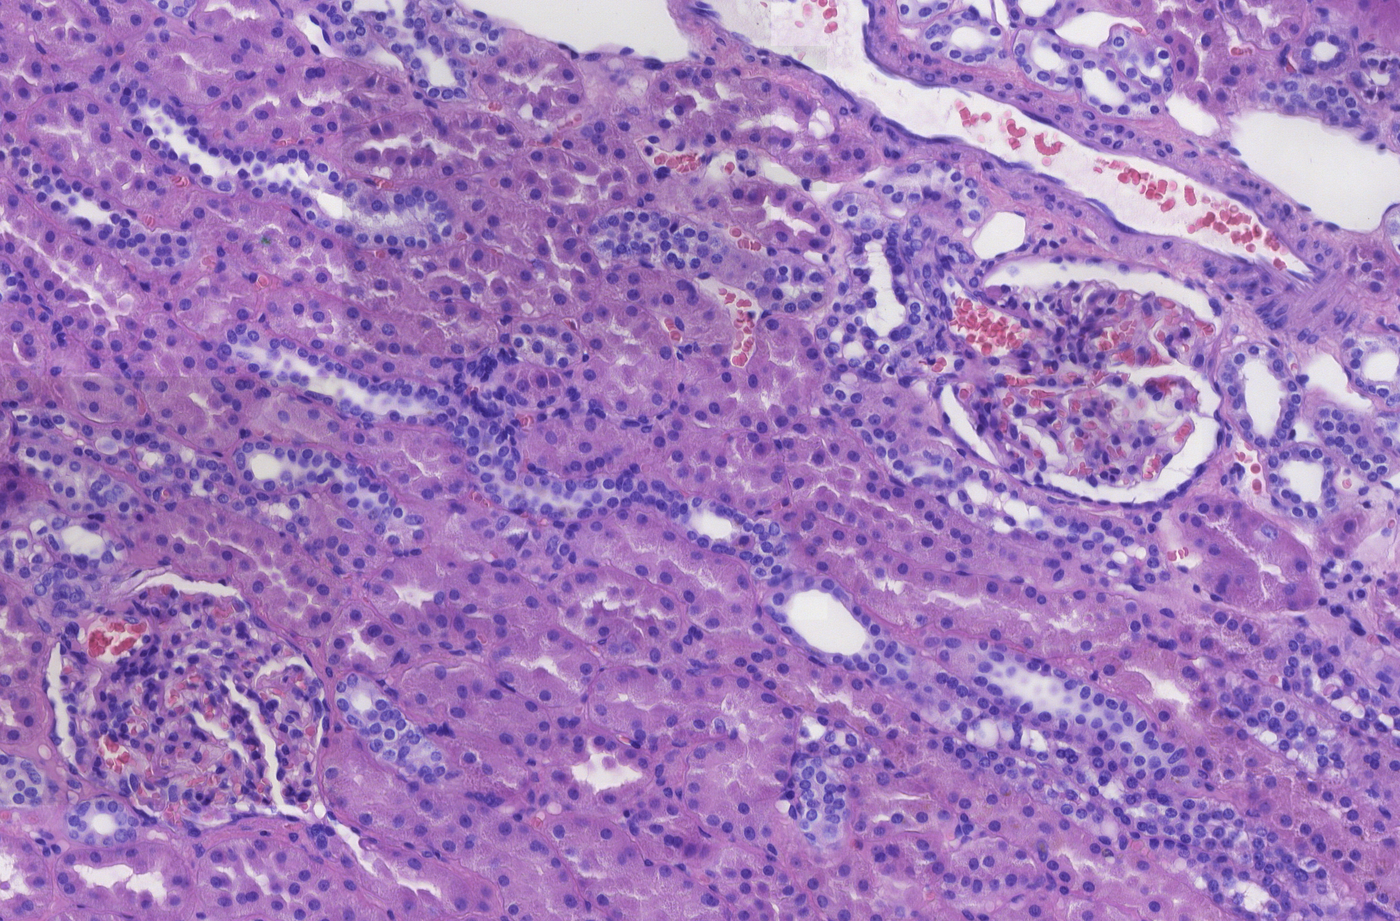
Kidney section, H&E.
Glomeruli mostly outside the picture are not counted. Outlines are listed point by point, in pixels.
2 glomeruli, none sclerosed.
Normal:
- (54, 655) (47, 717) (79, 776) (180, 828) (303, 819) (328, 768) (327, 702) (307, 649) (224, 563) (161, 560)
- (957, 281) (932, 415) (949, 452) (977, 477) (1049, 510) (1091, 517) (1167, 510) (1211, 488) (1241, 336) (1224, 290) (1183, 265) (1074, 244) (996, 254)